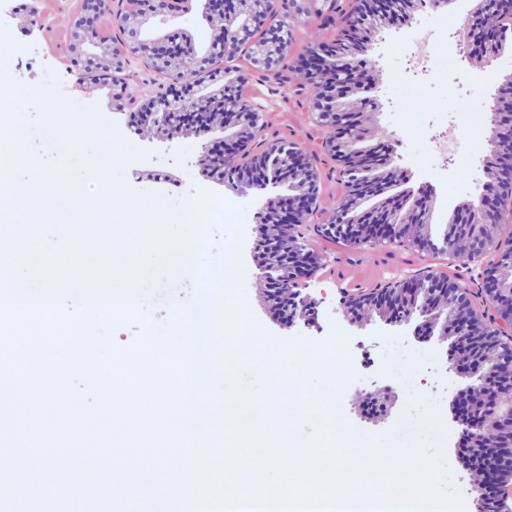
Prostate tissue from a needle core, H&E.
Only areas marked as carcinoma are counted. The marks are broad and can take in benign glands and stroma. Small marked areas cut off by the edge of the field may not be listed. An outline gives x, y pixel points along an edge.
Diagnosis: adenocarcinoma of the prostate
Gleason pattern 3: about 15% of the tissue
Pattern 3:
(54, 57) (69, 81) (86, 86) (138, 70) (215, 72) (247, 59) (235, 61) (296, 0) (67, 0) (54, 32)